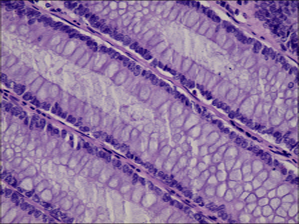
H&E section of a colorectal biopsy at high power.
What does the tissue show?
Normal mucosa.